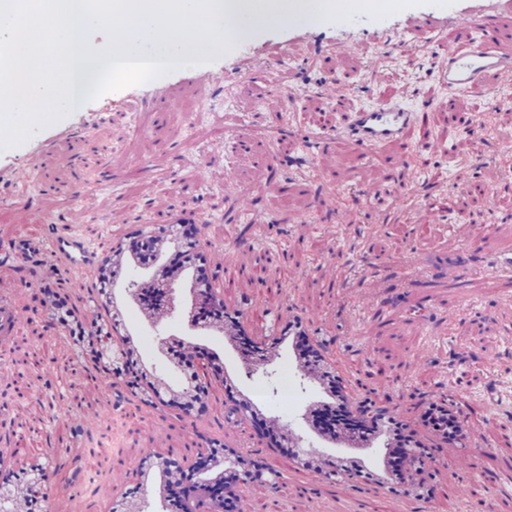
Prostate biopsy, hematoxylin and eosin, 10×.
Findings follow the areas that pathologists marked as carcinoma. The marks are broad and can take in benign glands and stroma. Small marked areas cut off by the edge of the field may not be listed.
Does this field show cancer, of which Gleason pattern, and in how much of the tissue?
Yes: prostatic adenocarcinoma, Gleason pattern 4.
Pattern 4 in about 5% of the tissue.
Cribriform pattern: absent.